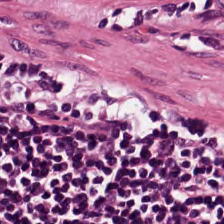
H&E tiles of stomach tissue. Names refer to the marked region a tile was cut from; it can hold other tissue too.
Region of lymphocyte aggregate.
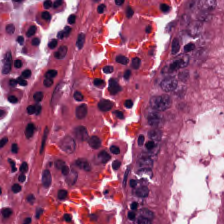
Region of normal mucosa.
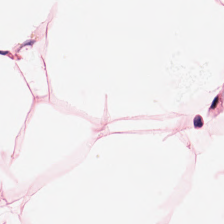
Region of adipose tissue.
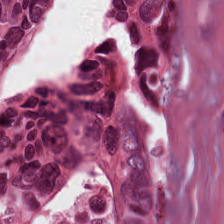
Region of tumor epithelium.